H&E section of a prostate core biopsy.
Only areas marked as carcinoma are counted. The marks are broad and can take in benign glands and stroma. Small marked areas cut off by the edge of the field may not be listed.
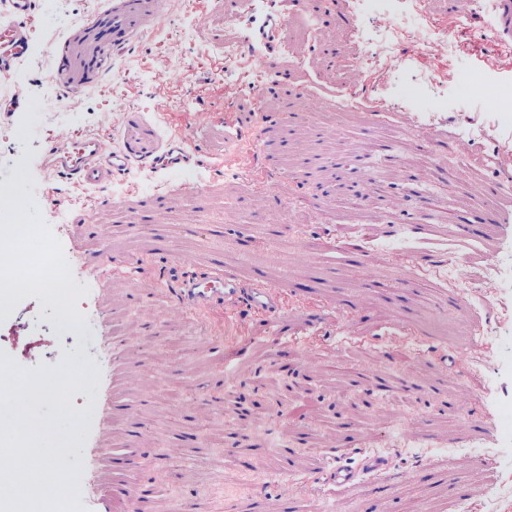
Benign prostatic tissue; no carcinoma.